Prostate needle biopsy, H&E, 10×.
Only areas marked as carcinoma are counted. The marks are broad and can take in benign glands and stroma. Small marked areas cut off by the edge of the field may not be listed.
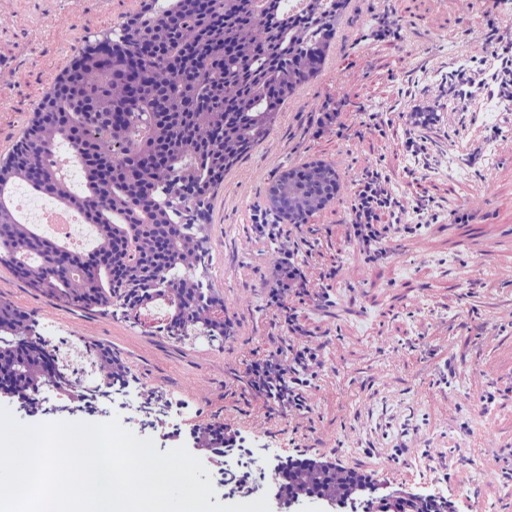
Prostatic adenocarcinoma, Gleason pattern 4 in about 45% of the tissue.
There is a cribriform component.